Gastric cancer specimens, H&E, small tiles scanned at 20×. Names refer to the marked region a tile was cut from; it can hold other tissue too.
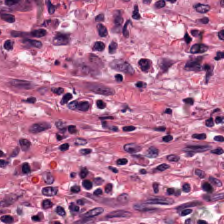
Stroma.
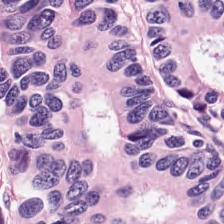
Tumor epithelium.
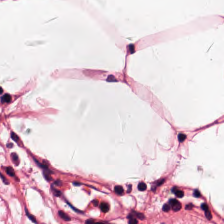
Adipose tissue.
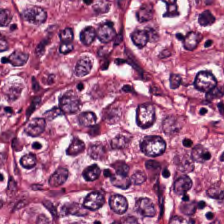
Tumor epithelium.